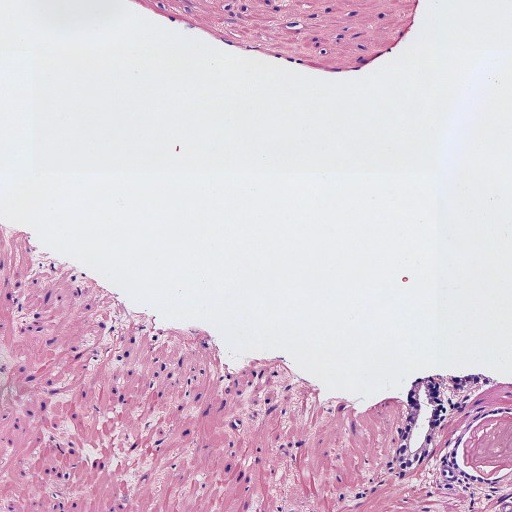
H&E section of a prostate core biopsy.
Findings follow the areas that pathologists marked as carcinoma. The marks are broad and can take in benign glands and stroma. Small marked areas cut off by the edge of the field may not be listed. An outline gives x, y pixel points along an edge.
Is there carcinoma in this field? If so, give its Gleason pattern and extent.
Benign prostatic tissue; no carcinoma.